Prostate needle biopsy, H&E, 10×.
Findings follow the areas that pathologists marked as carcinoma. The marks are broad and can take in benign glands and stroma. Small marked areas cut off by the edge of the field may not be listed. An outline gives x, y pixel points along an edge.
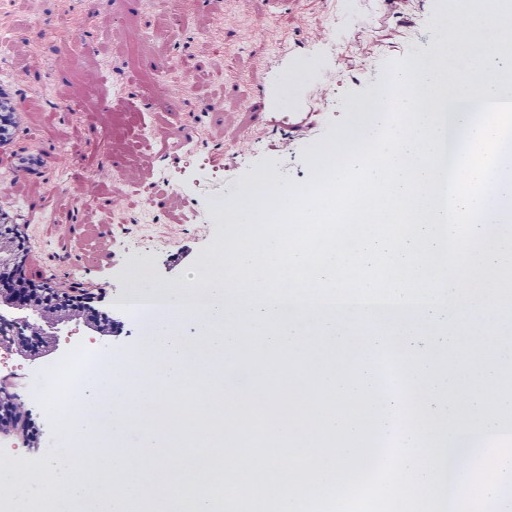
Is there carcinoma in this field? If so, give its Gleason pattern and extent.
Benign prostatic tissue; no carcinoma.